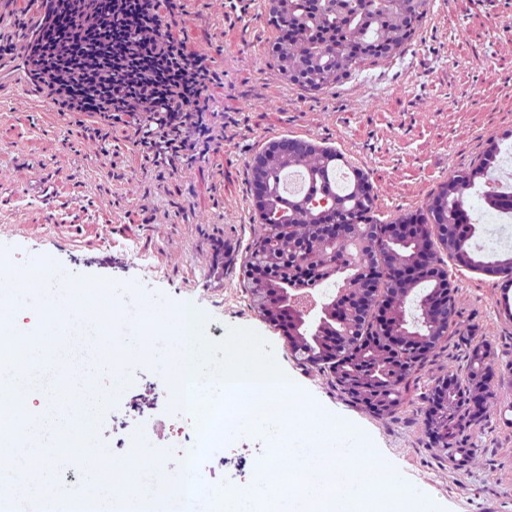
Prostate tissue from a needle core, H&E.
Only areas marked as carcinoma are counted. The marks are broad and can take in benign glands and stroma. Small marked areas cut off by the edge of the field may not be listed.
Diagnosis: adenocarcinoma of the prostate
Gleason pattern 4: about 25% of the tissue
Gleason pattern 3: about 5% of the tissue
Cribriform glands are present.